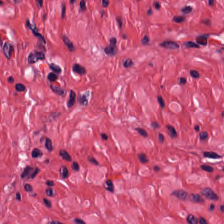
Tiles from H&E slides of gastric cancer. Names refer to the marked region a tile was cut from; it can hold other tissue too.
Tissue class: muscle.
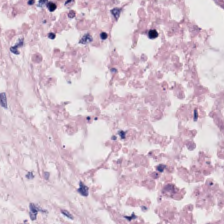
Tissue class: debris.
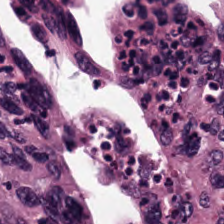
Tissue class: tumor epithelium.
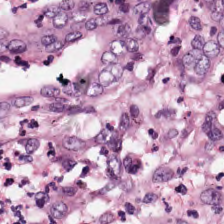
Tissue class: tumor epithelium.